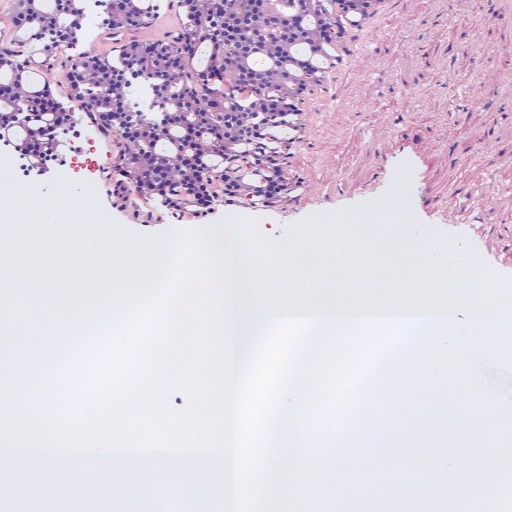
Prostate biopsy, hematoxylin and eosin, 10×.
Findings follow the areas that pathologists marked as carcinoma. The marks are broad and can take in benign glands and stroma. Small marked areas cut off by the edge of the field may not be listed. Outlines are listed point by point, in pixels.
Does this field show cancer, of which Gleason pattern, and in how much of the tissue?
Yes: adenocarcinoma, Gleason pattern 4.
Pattern 4 in about 65% of the tissue.
There is a cribriform component.
Pattern 4:
(0, 148) (22, 175) (96, 176) (121, 209) (314, 206) (340, 43) (408, 0) (91, 0) (93, 34) (79, 0) (0, 0)